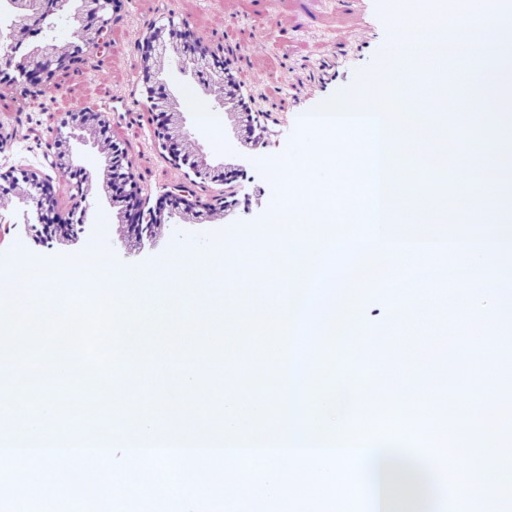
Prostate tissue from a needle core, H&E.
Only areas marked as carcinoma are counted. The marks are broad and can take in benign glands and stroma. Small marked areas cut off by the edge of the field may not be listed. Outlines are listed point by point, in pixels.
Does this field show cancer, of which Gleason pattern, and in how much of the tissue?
Benign prostatic tissue; no carcinoma.